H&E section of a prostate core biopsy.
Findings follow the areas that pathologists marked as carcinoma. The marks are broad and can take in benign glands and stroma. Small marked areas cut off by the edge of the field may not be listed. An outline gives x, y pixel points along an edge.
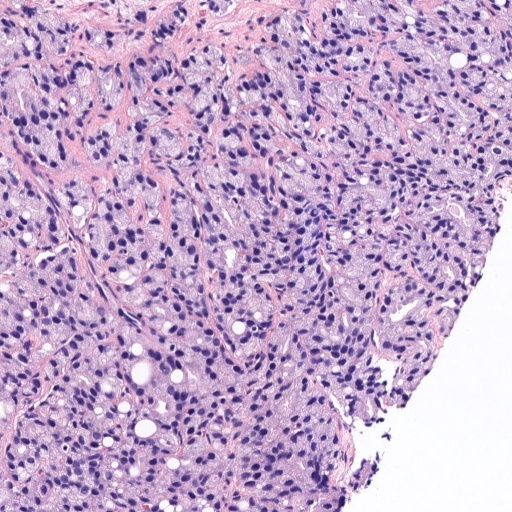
Diagnosis: adenocarcinoma
Gleason pattern 4: about 50% of the tissue
Pattern 4:
0,21 0,511 333,511 347,449 298,305 132,148 115,60